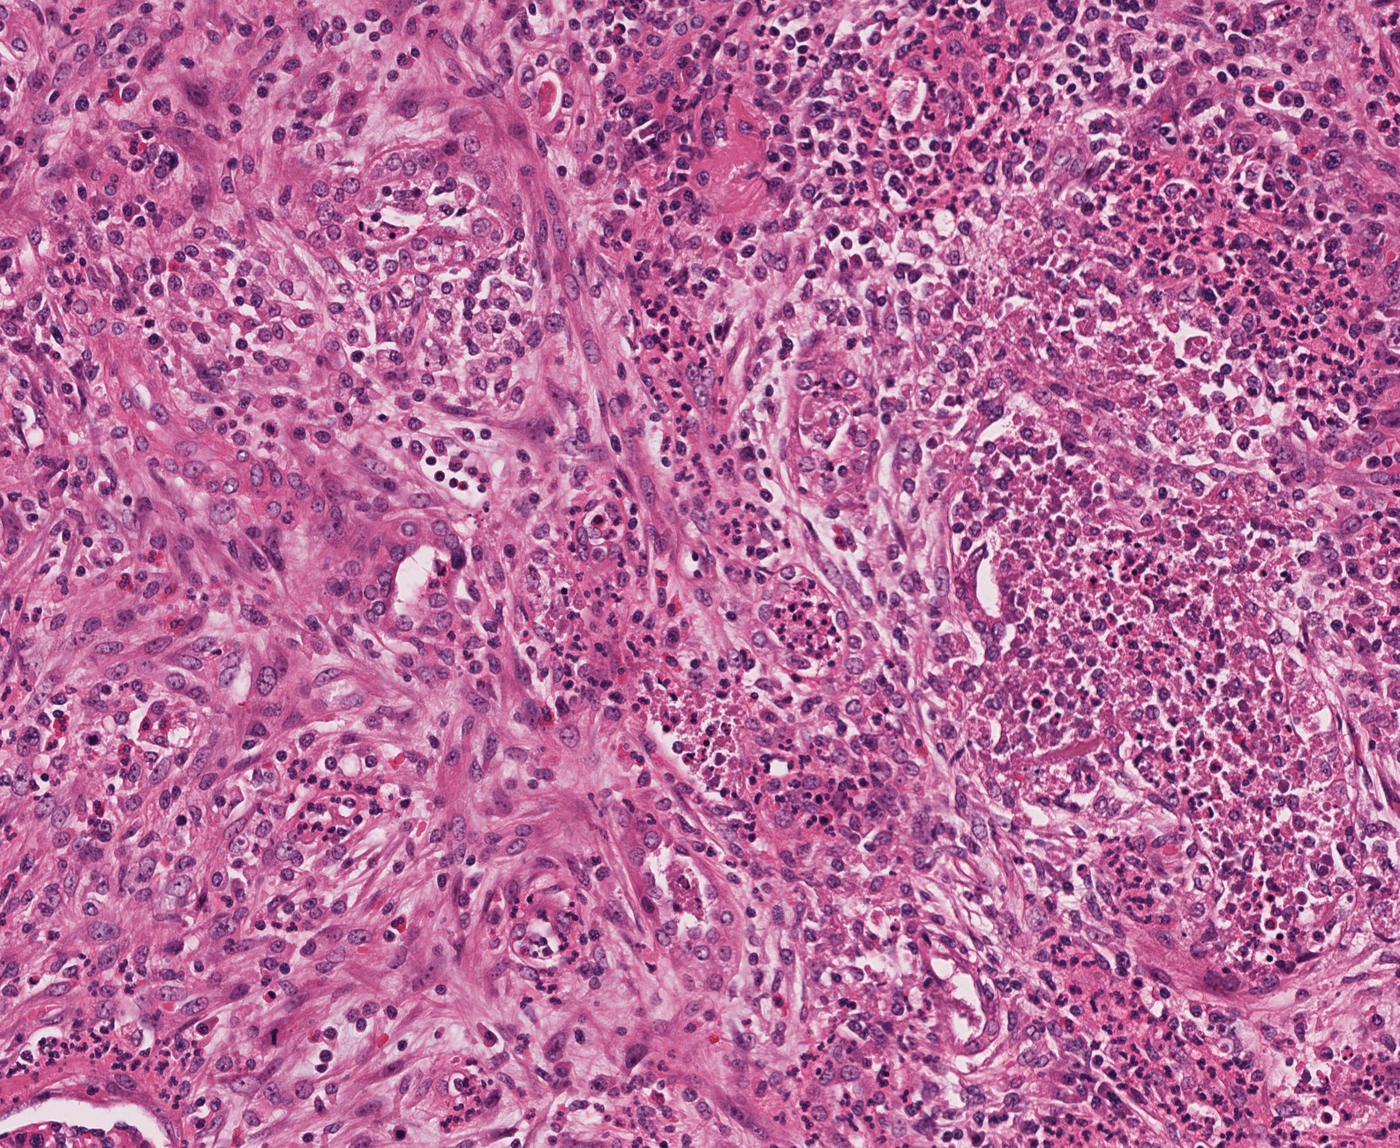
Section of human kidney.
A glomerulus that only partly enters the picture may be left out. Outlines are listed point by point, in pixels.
No whole glomerulus in this field.